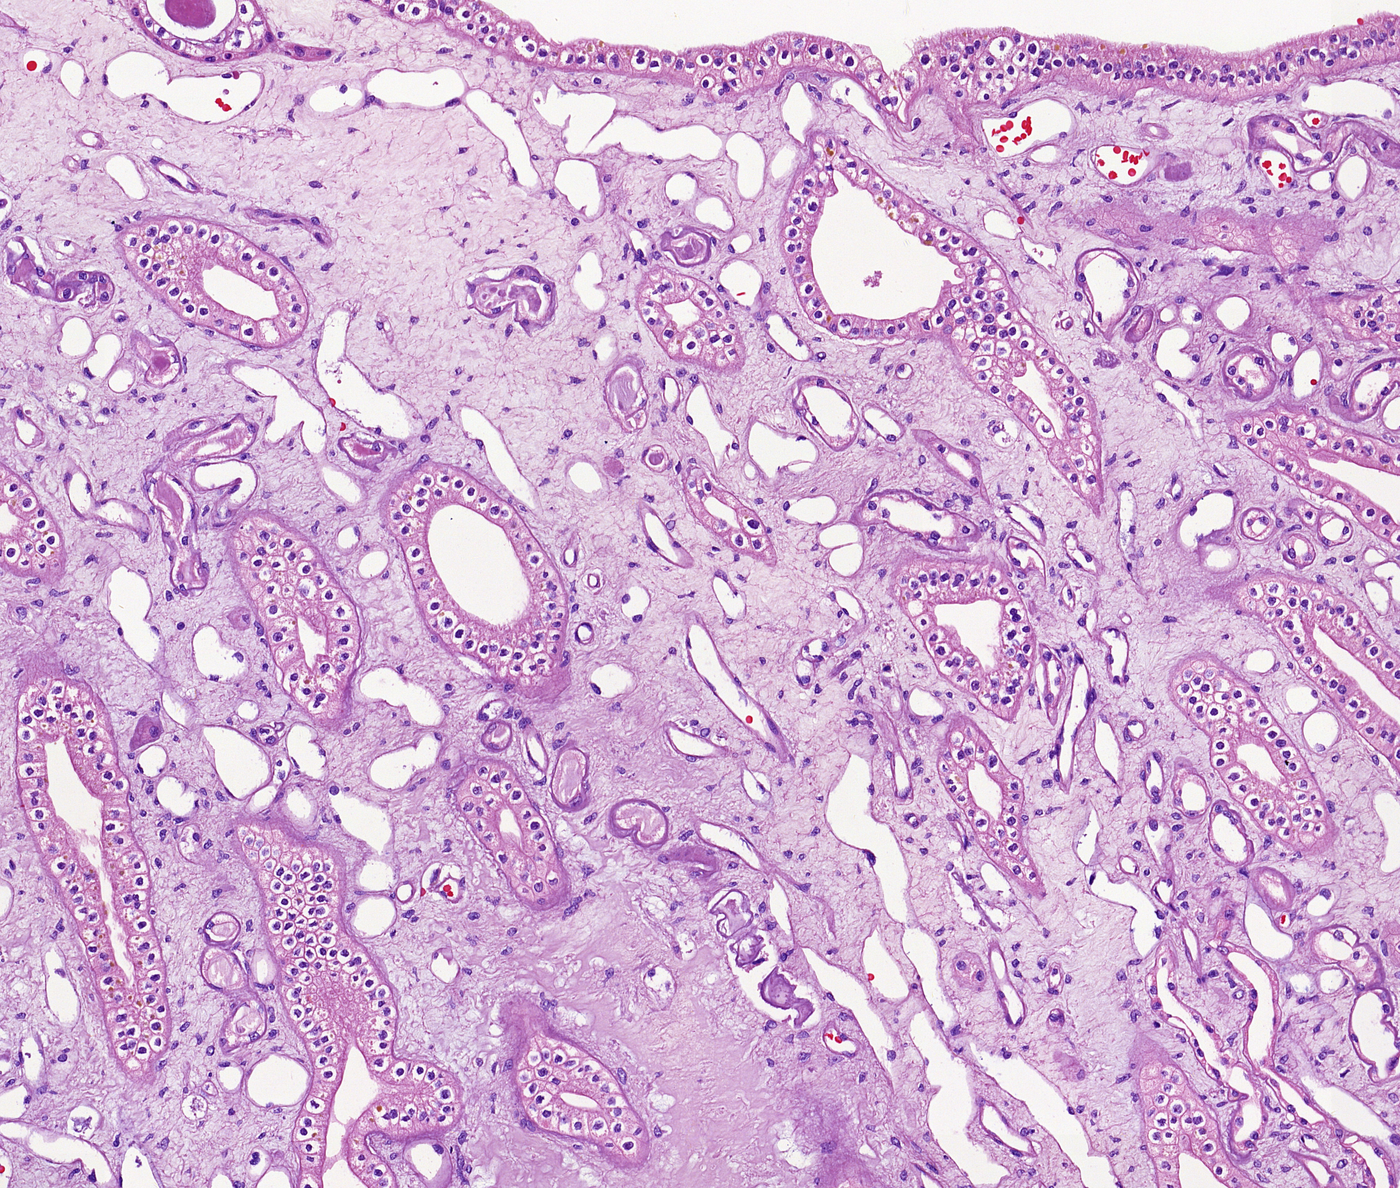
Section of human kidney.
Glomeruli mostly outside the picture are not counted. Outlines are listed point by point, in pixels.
This field holds no glomerulus.